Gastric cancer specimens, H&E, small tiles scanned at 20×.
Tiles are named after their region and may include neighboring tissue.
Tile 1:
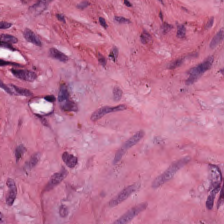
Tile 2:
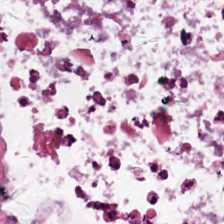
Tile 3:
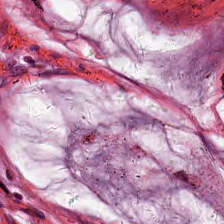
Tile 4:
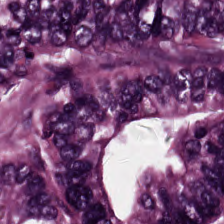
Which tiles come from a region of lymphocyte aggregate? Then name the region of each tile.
None of them.
Tile 1: stroma.
Tile 2: debris.
Tile 3: mucin.
Tile 4: tumor epithelium.